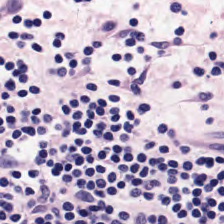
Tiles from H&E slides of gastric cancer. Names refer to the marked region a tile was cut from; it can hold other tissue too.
Tissue class: lymphocyte aggregate.
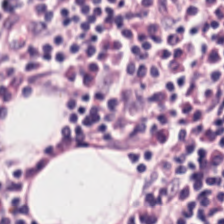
Tissue class: lymphocyte aggregate.
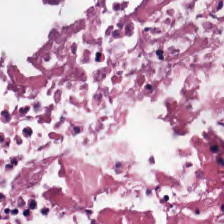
Tissue class: debris.
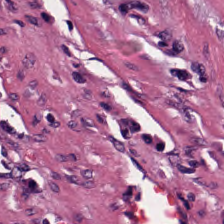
Tissue class: muscle.
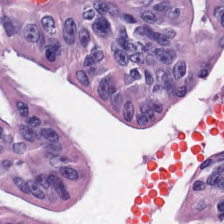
Tissue class: tumor epithelium.
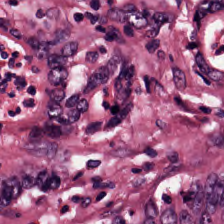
Tissue class: tumor epithelium.